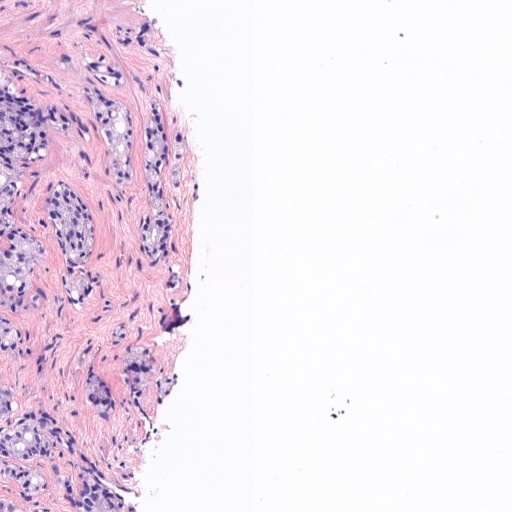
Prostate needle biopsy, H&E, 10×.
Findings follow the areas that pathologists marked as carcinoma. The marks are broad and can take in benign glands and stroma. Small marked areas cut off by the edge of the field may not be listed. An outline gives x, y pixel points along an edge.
Adenocarcinoma, Gleason pattern 4 in about 65% of the tissue.
No cribriform glands.
Pattern 4:
112,62 82,65 68,114 0,87 0,511 123,511 66,425 140,406 160,357 127,329 185,283 163,112; excluding 71,121 84,145 85,162 80,177 74,183 58,179 47,190 48,227 58,240 56,267 46,283 39,284 35,289 37,283 35,273 43,261 47,247 30,230 16,227 13,210 17,194 12,181 24,170 43,161 47,155 49,144 45,127 49,126 63,134 69,134